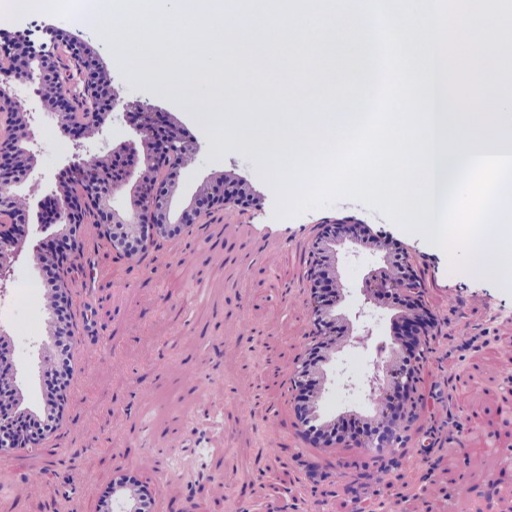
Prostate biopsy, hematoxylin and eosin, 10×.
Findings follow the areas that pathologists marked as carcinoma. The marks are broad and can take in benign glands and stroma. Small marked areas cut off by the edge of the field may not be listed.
Benign prostatic tissue; no carcinoma.